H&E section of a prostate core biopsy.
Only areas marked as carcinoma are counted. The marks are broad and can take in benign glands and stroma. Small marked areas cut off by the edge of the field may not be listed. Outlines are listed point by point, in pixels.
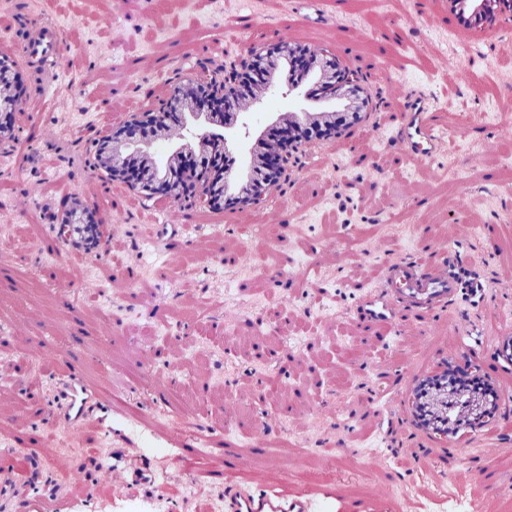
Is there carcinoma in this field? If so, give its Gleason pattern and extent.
Benign prostatic tissue; no carcinoma.